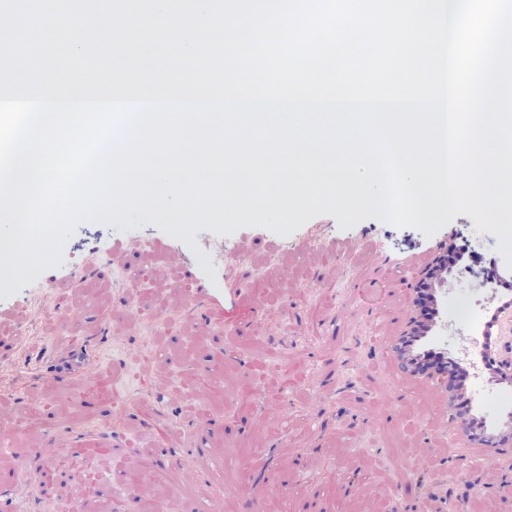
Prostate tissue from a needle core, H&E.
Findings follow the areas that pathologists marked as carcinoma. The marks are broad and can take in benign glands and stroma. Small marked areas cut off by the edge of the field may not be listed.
No carcinoma. Benign prostate.